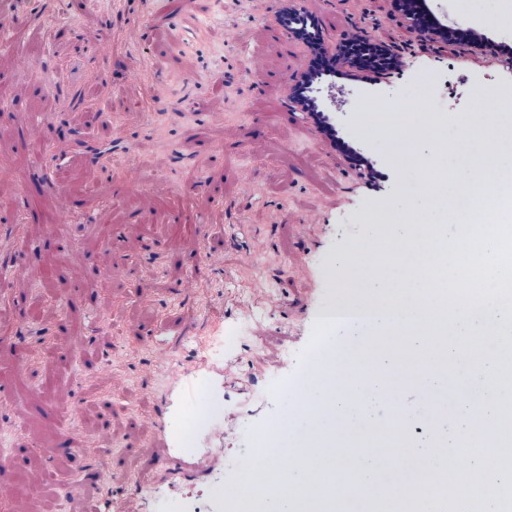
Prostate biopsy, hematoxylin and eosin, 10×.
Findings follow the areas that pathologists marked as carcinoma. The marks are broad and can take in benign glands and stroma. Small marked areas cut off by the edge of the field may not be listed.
No carcinoma. Benign prostate.